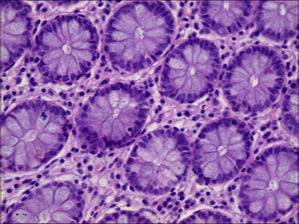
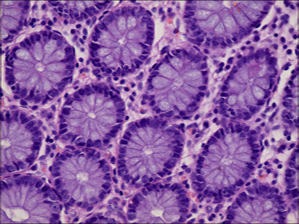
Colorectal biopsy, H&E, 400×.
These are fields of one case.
The findings are those of normal mucosa.